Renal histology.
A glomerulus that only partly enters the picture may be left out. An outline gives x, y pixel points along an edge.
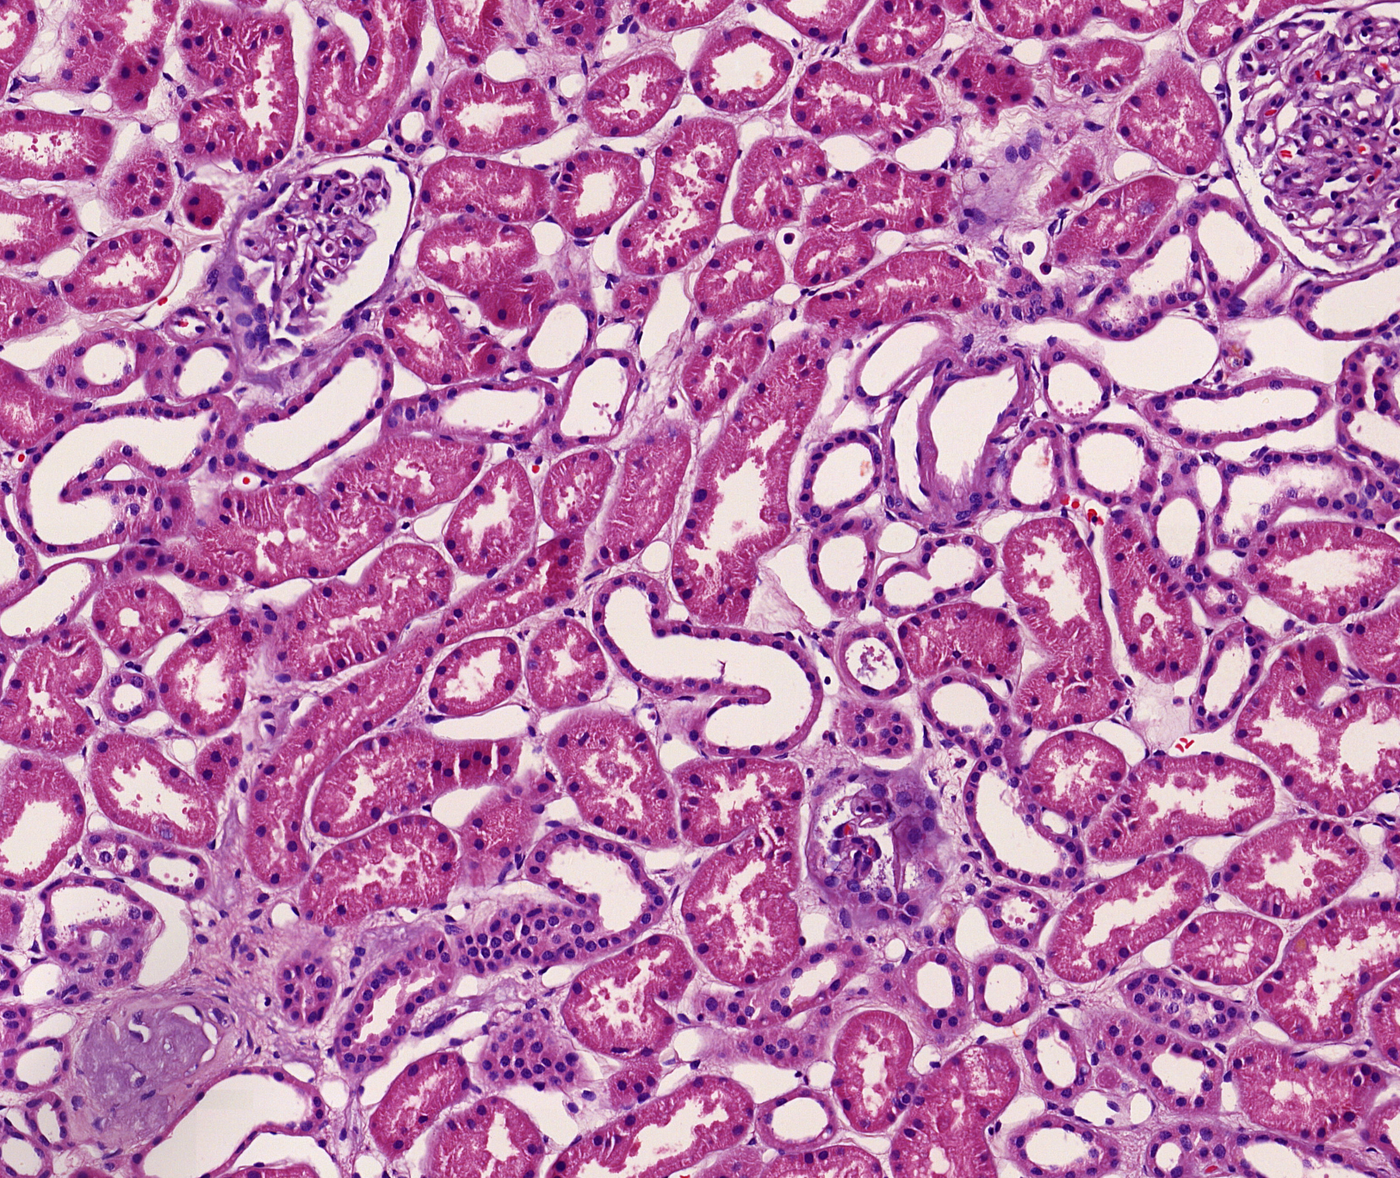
Normal glomerulus: (418, 159) (323, 149) (263, 180) (218, 234) (211, 308) (258, 363) (328, 343) (386, 295) (421, 233)
Normal glomerulus: (1287, 0) (1228, 39) (1199, 122) (1296, 268) (1383, 279) (1399, 270) (1399, 0) (cut by the edge)
2 glomeruli, none sclerosed.